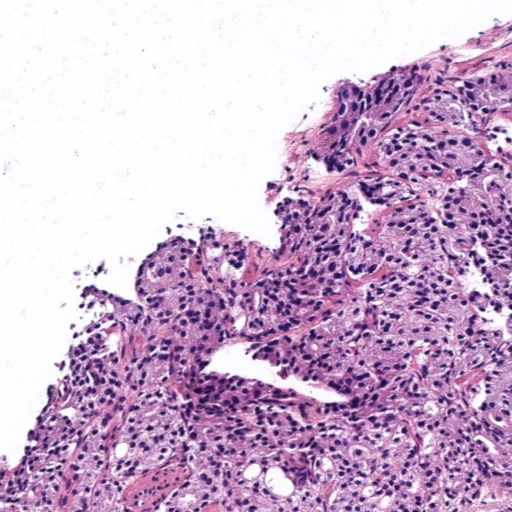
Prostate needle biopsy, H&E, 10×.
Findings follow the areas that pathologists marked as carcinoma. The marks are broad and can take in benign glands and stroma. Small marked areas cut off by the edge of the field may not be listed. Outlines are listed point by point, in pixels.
Diagnosis: adenocarcinoma of the prostate
Gleason pattern 4: about 85% of the tissue
Pattern 4:
(511, 37) (361, 129) (286, 236) (198, 261) (14, 511) (511, 511)